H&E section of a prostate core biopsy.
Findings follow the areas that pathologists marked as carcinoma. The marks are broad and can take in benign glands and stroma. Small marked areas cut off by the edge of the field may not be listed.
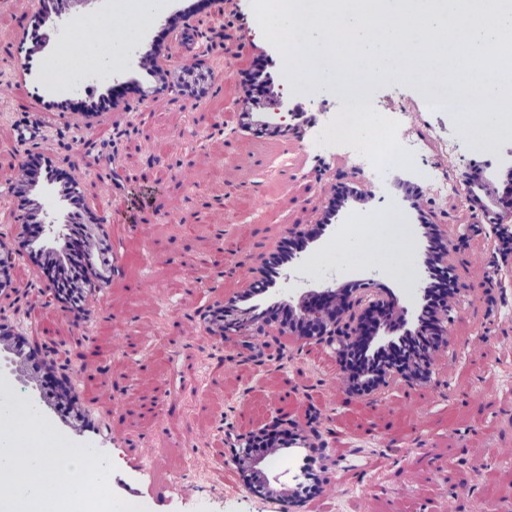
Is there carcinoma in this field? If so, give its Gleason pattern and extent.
No carcinoma. Benign prostate.